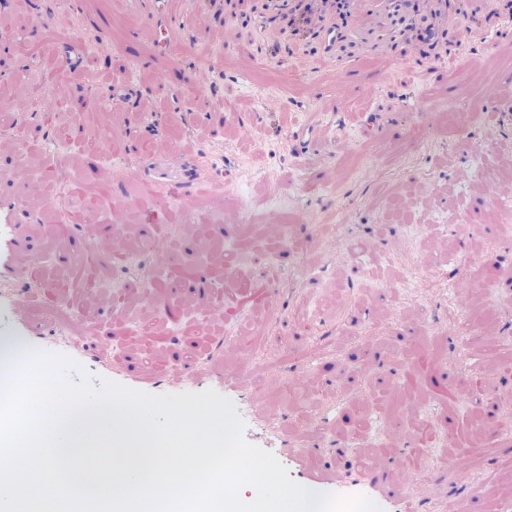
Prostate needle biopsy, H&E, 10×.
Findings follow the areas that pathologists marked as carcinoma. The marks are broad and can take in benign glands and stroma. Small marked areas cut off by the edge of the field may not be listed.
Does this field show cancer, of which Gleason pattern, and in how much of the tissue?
Benign prostatic tissue; no carcinoma.